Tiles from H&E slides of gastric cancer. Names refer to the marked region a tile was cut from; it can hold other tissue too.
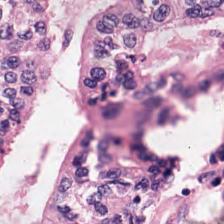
Region of tumor epithelium.
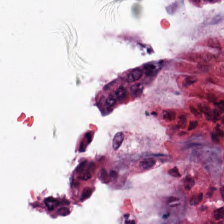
Region of tumor epithelium.